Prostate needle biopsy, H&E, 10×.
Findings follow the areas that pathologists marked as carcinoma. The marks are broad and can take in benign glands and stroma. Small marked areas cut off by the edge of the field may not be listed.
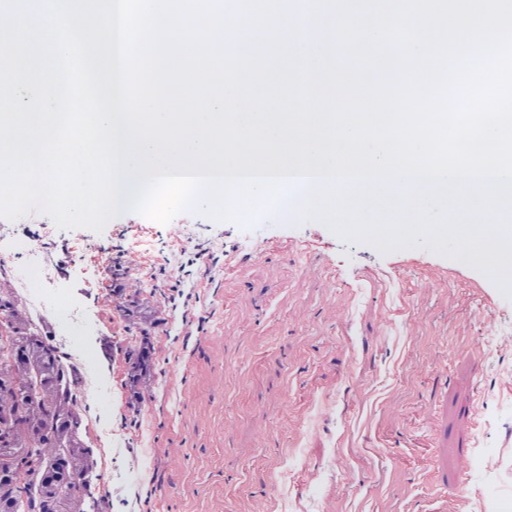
Diagnosis: adenocarcinoma
Gleason pattern 5: about 5% of the tissue